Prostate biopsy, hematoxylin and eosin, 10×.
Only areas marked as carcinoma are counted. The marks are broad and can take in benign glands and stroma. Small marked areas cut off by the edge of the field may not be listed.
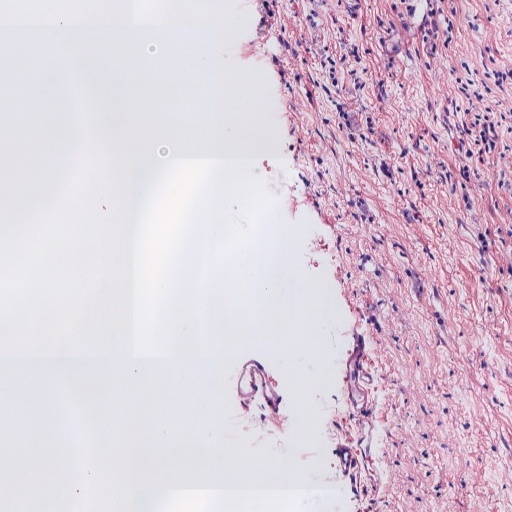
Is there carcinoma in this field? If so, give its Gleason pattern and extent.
Yes: adenocarcinoma, Gleason pattern 5.
Pattern 5 in about 40% of the tissue.